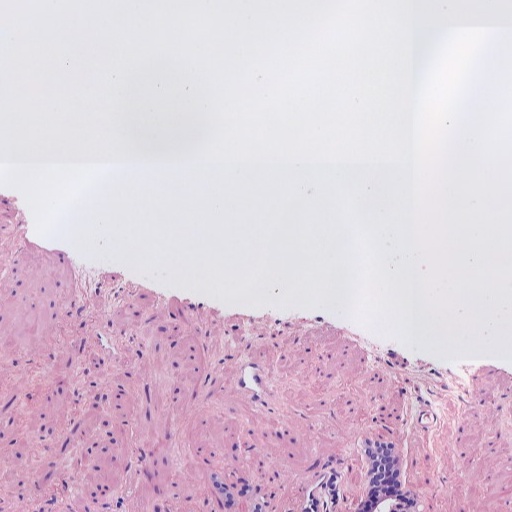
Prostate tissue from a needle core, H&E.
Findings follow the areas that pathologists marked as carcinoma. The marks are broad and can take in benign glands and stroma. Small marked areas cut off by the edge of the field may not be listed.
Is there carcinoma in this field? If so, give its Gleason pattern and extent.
Benign prostatic tissue; no carcinoma.